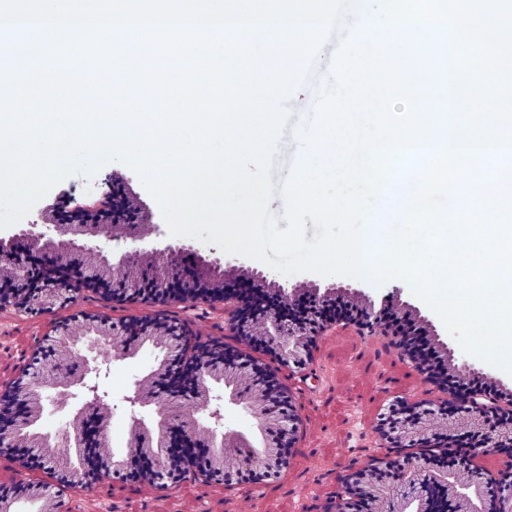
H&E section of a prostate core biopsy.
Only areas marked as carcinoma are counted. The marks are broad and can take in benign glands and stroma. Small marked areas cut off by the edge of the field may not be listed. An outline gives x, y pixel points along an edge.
No carcinoma. Benign prostate.